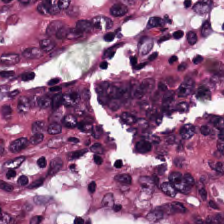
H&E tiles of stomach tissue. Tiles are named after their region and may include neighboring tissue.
Tissue type: tumor epithelium.
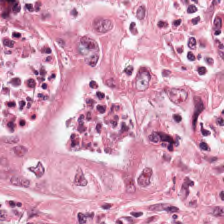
Tissue type: tumor epithelium.